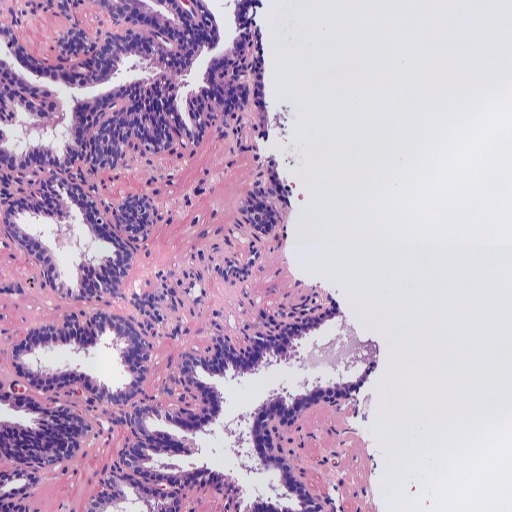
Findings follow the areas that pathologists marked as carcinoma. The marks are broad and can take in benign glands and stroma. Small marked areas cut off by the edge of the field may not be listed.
Prostate tissue from a needle core, H&E.
No carcinoma. Benign prostate.